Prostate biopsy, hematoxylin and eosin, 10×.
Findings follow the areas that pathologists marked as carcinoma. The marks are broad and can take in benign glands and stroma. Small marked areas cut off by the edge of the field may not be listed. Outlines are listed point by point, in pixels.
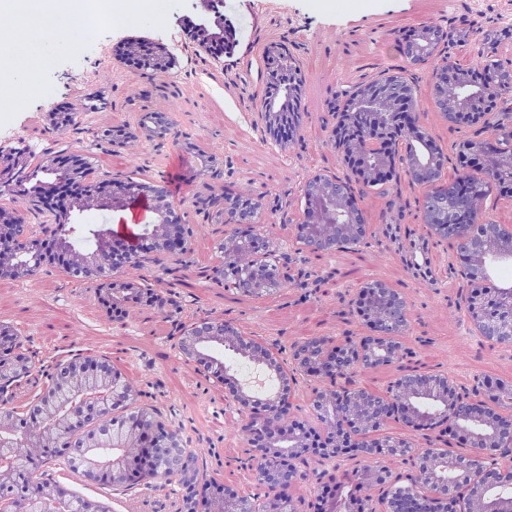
Adenocarcinoma of the prostate, Gleason pattern 3 in about 85% of the tissue.
Pattern 3:
(511, 32) (404, 24) (384, 39) (395, 72) (332, 105) (298, 102) (301, 43) (271, 39) (275, 155) (303, 192) (233, 180) (178, 124) (181, 63) (128, 38) (111, 51) (126, 91) (82, 91) (39, 139) (2, 141) (6, 291) (56, 272) (175, 357) (35, 361) (0, 319) (0, 511) (511, 511) (511, 283) (492, 275) (511, 262)